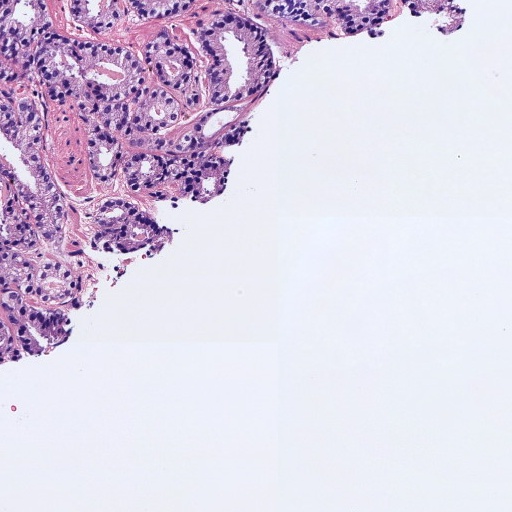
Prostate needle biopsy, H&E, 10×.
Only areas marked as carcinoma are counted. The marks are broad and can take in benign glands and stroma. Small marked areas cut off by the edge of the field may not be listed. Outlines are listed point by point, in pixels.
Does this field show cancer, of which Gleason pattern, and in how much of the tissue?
Yes: adenocarcinoma, Gleason pattern 3.
Pattern 3 in nearly all of the tissue.
Pattern 3:
0,368 176,227 161,209 229,184 306,47 434,28 463,0 0,0